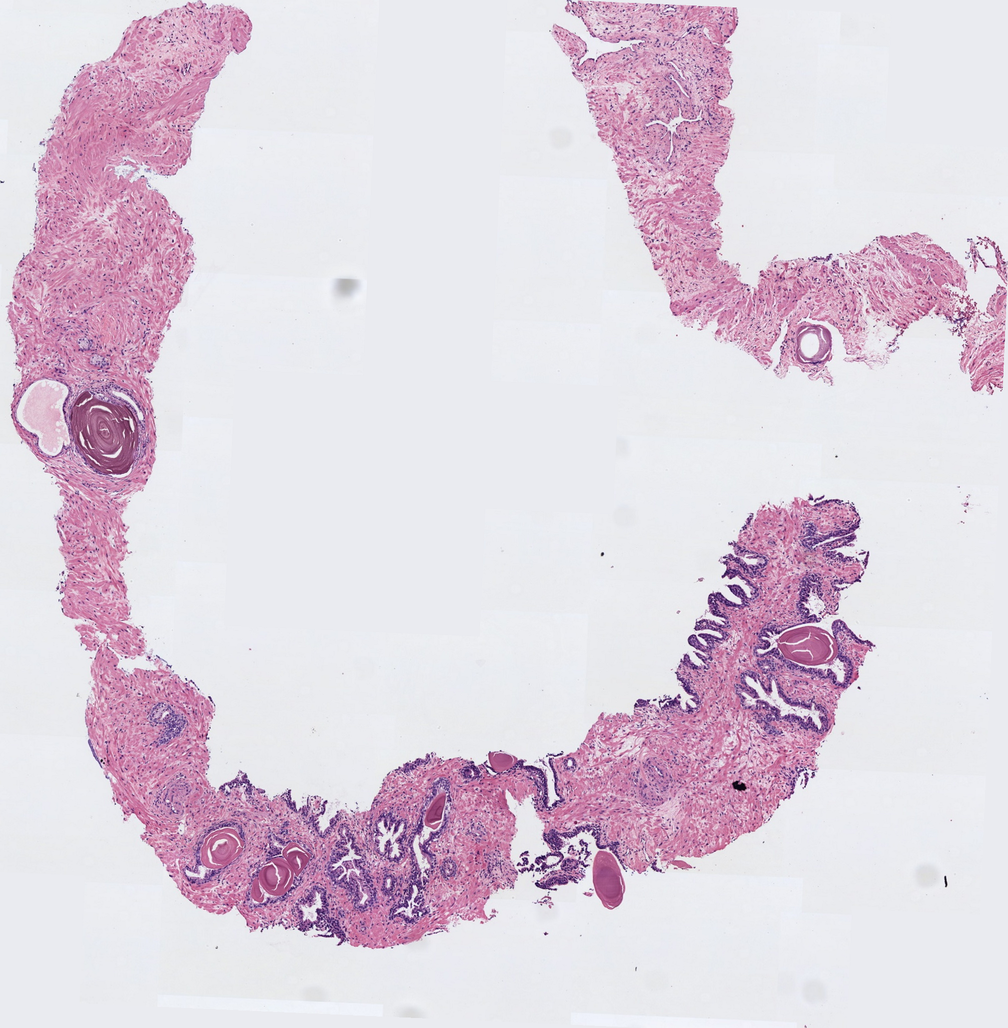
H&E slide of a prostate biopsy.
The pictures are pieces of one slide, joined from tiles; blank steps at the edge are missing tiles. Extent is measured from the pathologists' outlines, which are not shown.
Diagnosis: benign prostatic tissue, negative for malignancy.